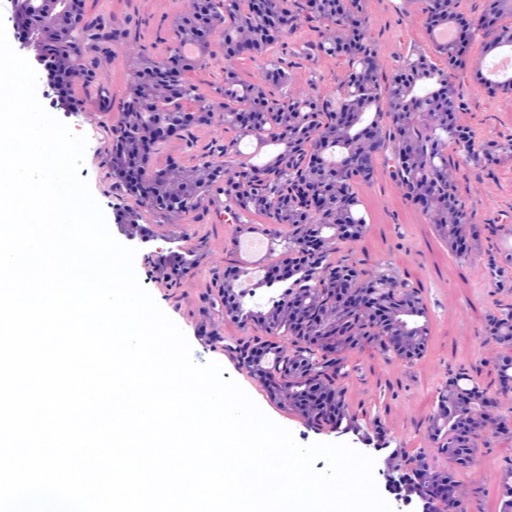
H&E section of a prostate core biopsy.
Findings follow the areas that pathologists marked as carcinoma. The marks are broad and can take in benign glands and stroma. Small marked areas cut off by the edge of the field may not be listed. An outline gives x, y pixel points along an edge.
Adenocarcinoma, Gleason pattern 4 in nearly all of the tissue.
Pattern 4:
13,0 239,373 408,456 450,511 511,511 511,0